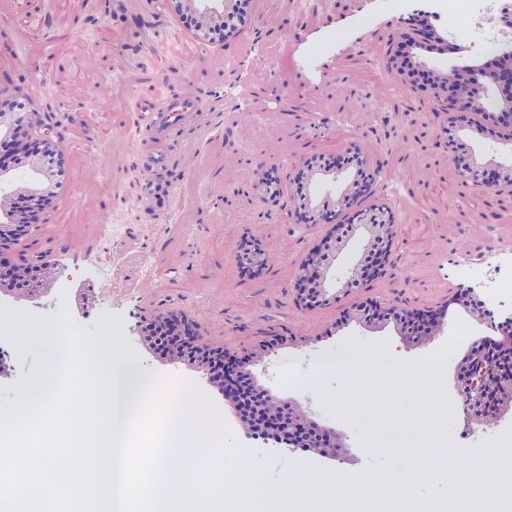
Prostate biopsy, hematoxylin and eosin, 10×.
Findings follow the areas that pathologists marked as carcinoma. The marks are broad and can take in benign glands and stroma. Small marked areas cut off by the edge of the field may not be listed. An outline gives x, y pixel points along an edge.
Benign prostatic tissue; no carcinoma.